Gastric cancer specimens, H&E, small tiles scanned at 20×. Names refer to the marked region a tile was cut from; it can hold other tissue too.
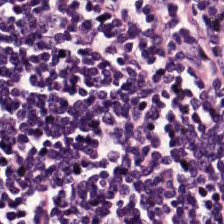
Tissue class: lymphocyte aggregate.
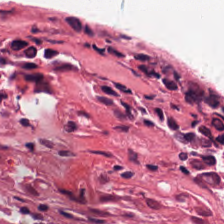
Tissue class: stroma.
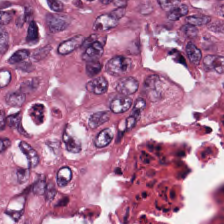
Tissue class: tumor epithelium.
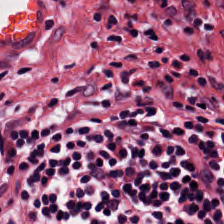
Tissue class: lymphocyte aggregate.